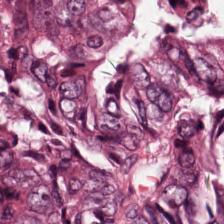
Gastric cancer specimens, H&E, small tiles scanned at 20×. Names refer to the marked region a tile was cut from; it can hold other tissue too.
Tumor epithelium.
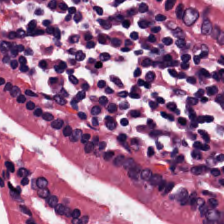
Lymphocyte aggregate.
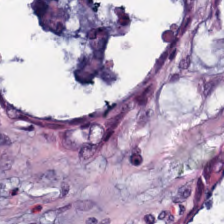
Mucus.
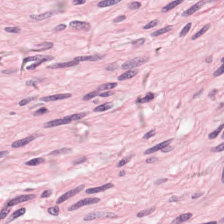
Muscle.
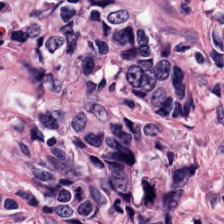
Tumor epithelium.
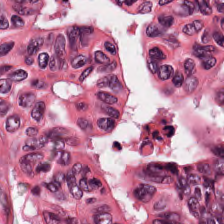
Tumor epithelium.